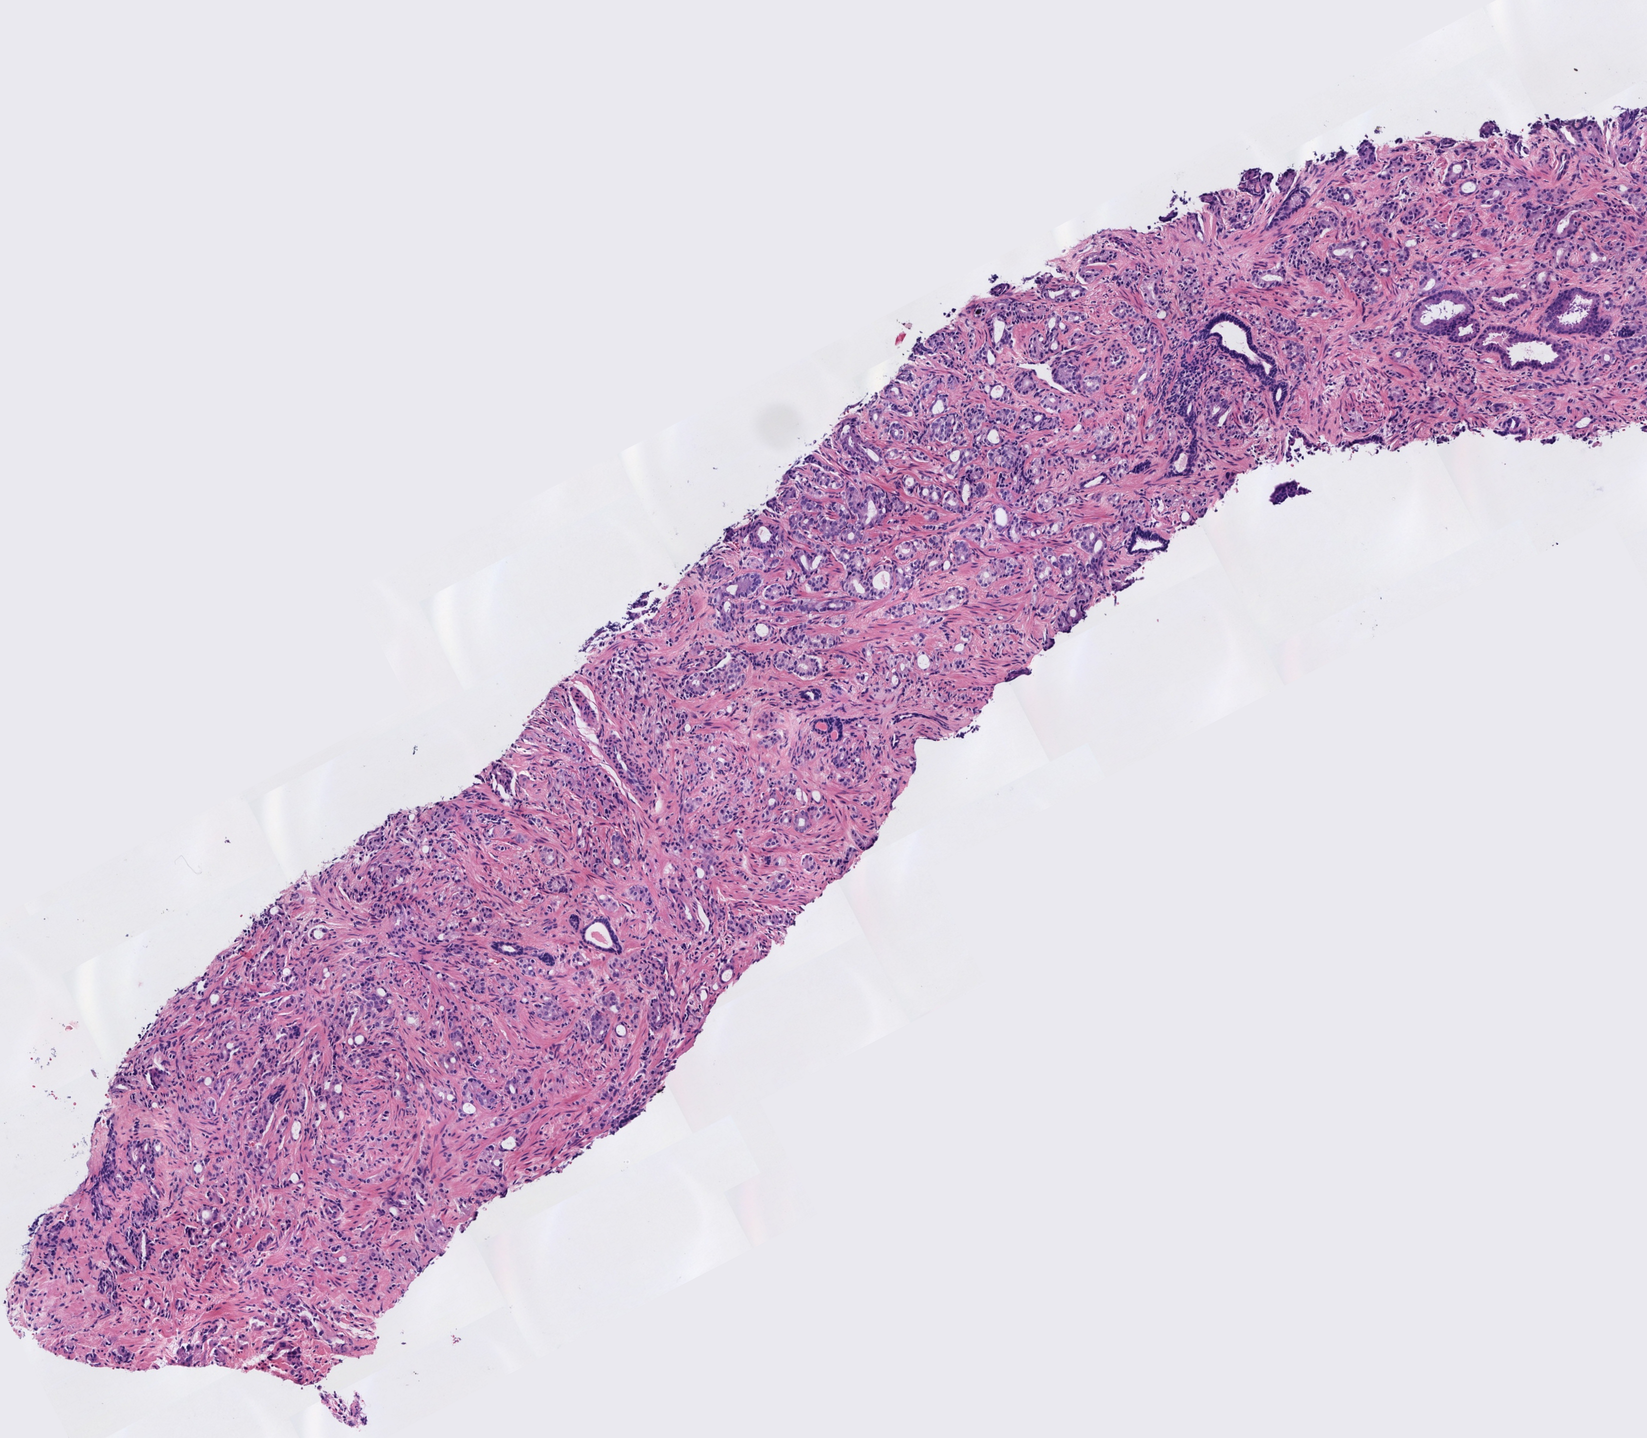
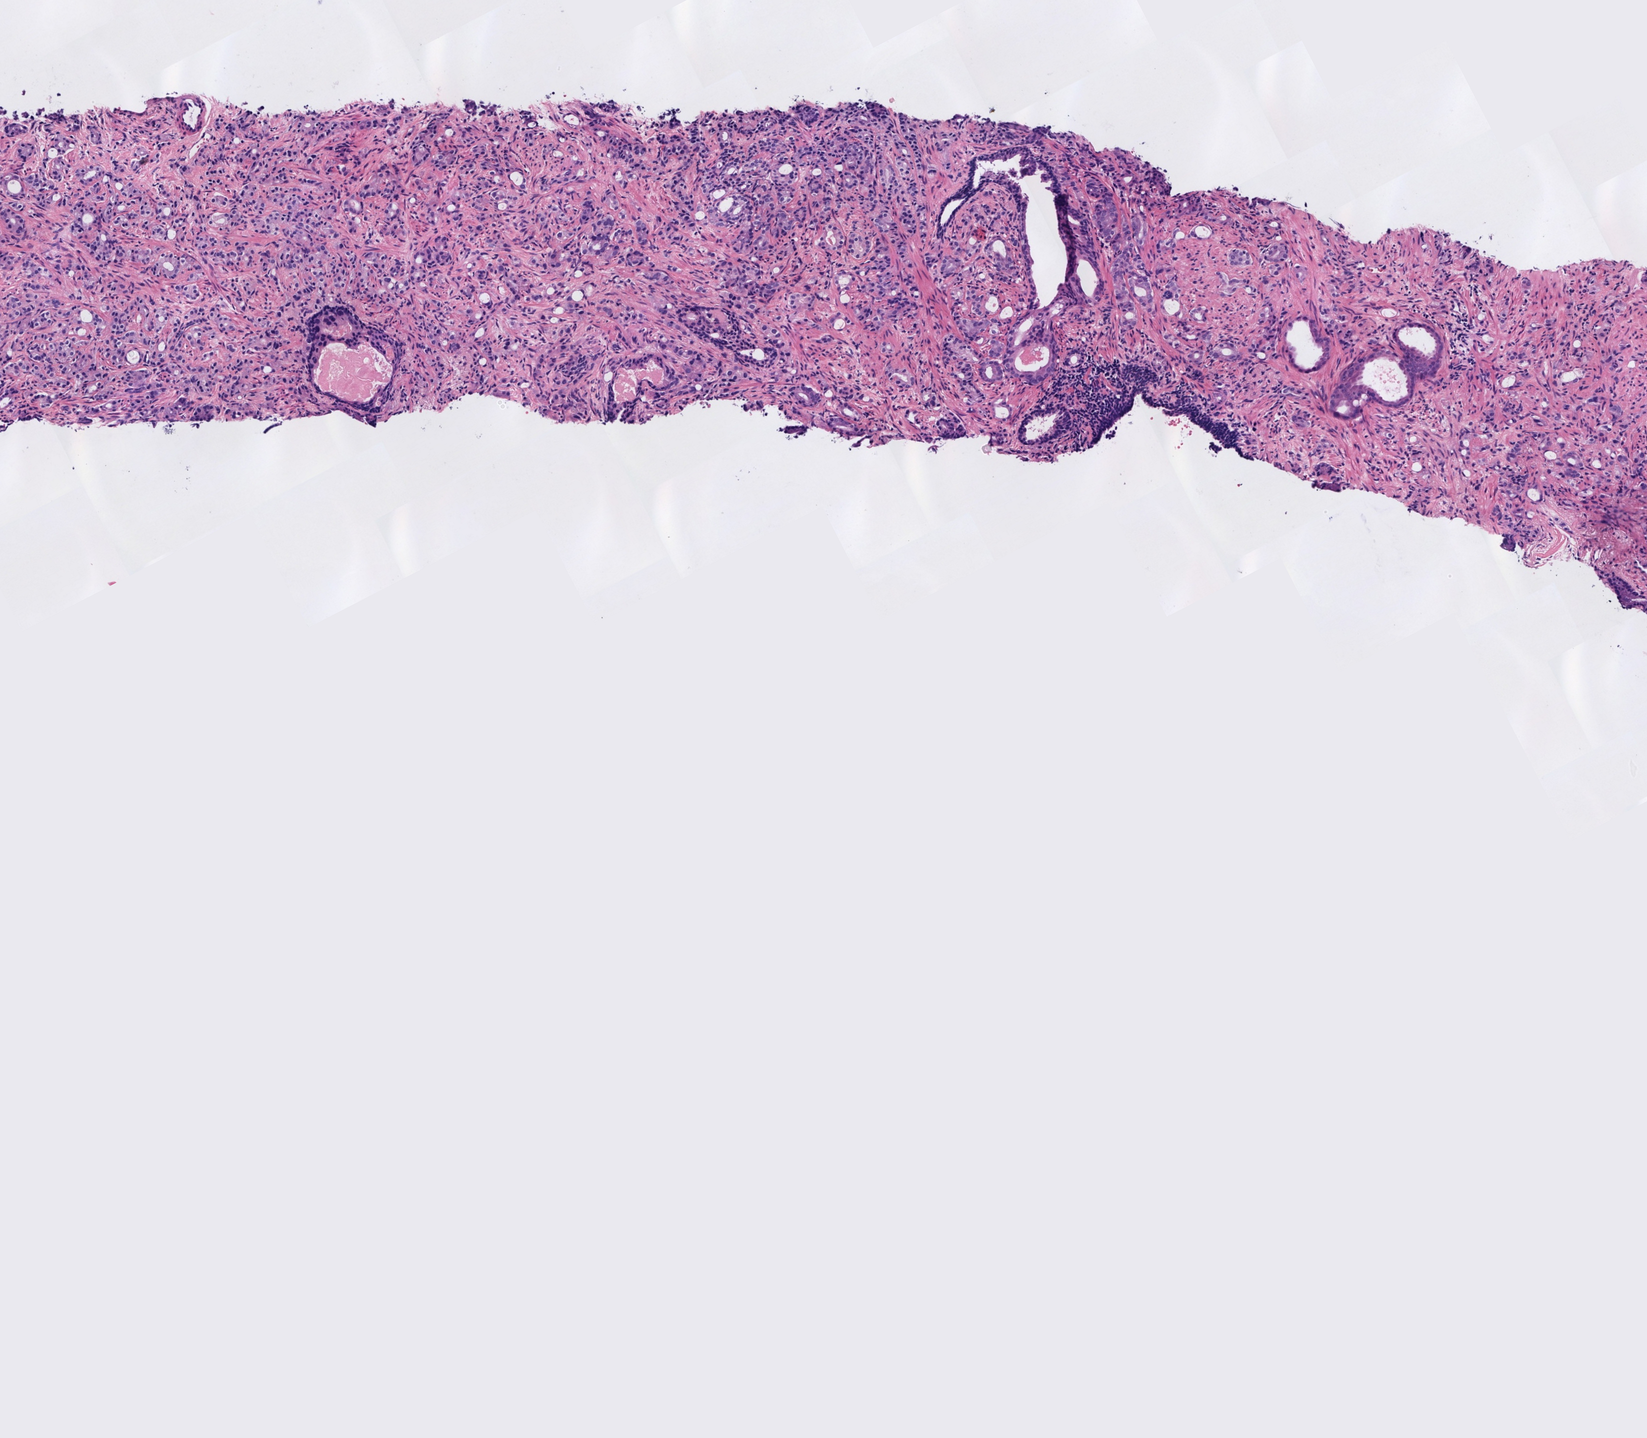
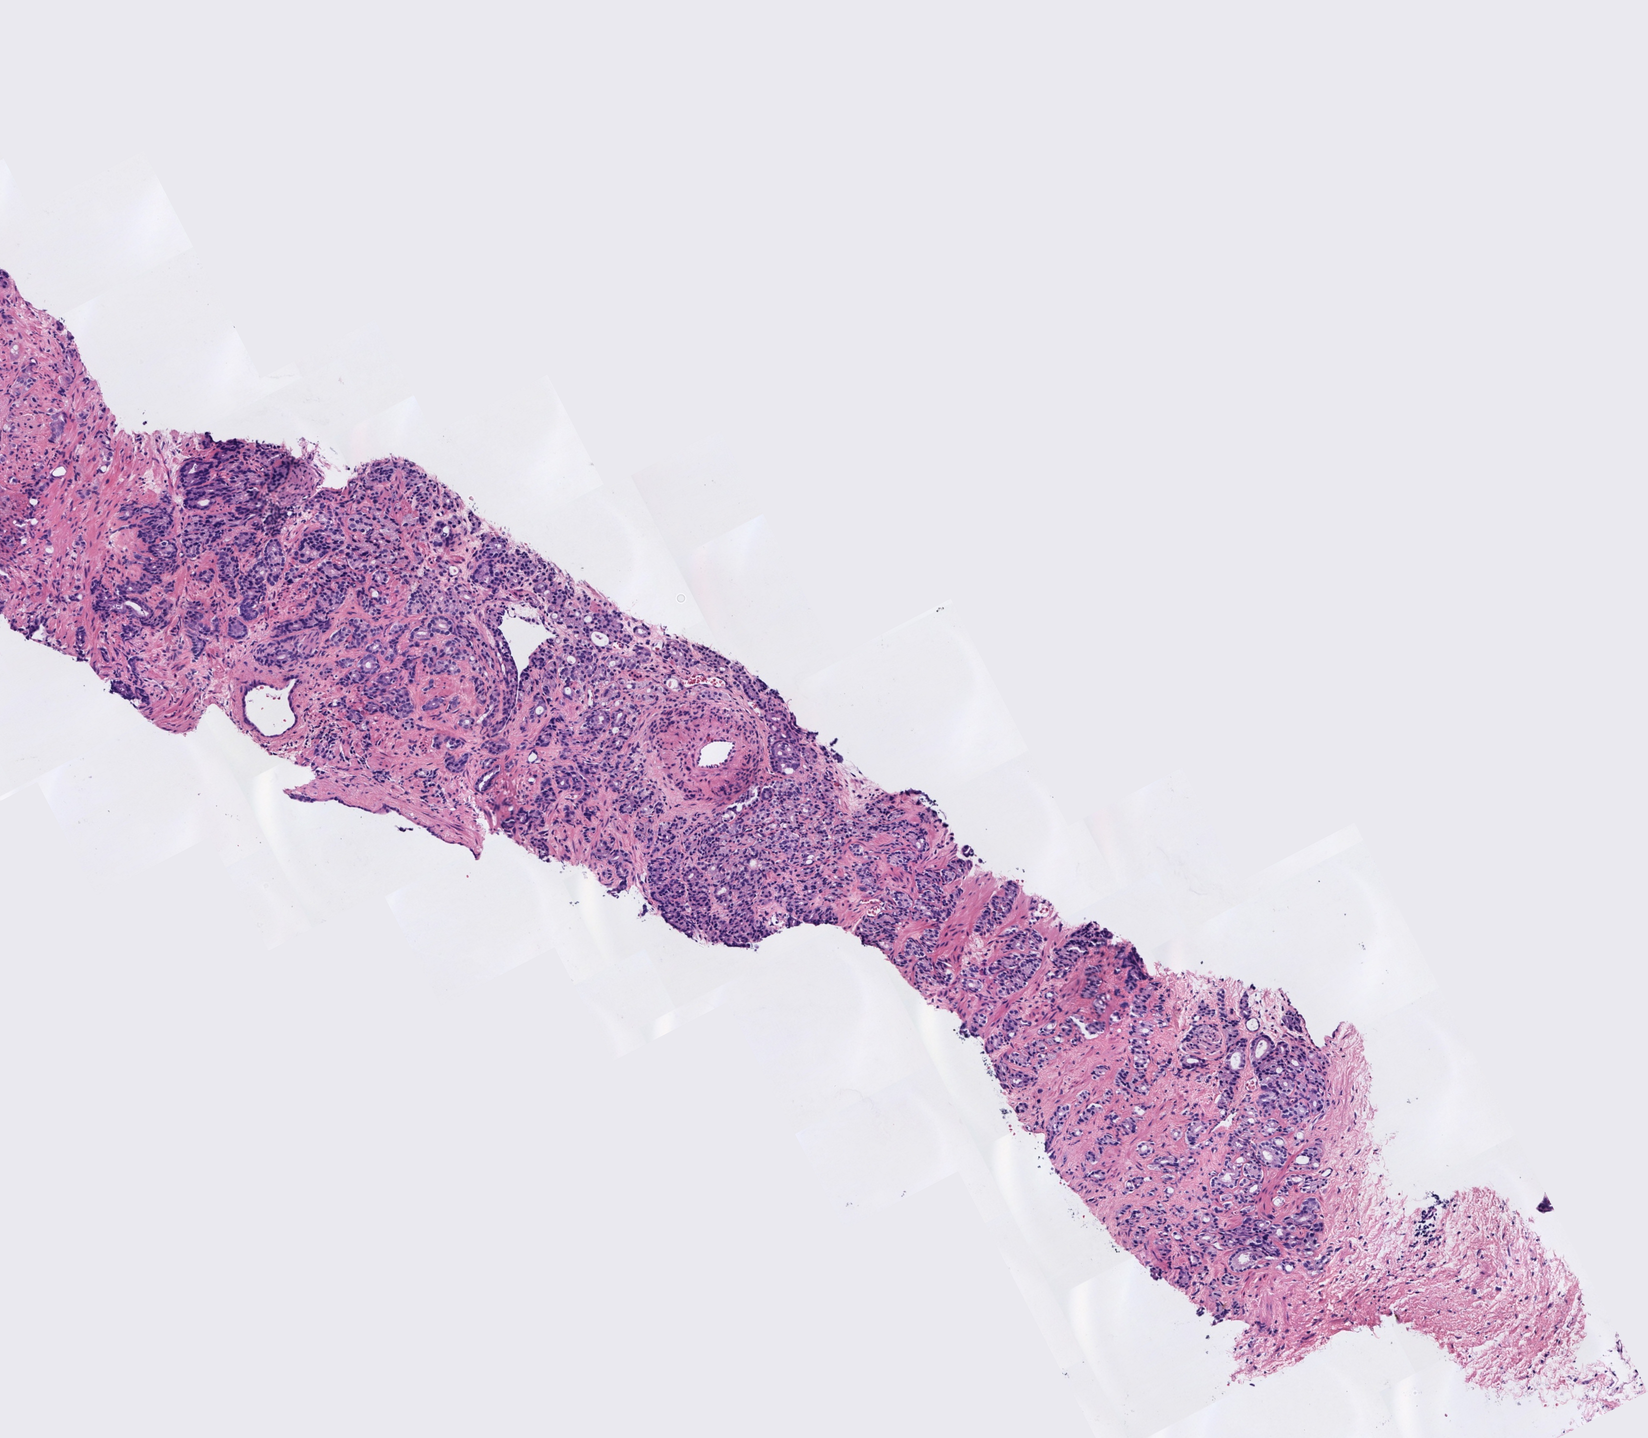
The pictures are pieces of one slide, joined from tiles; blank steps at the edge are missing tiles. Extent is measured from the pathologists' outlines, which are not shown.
H&E slide of a prostate biopsy.
Adenocarcinoma. The tumor in these pieces is Gleason pattern 4 and involves about 85% of the tissue.
The biopsy was reported as Gleason score 4+5=9, grade group 5.